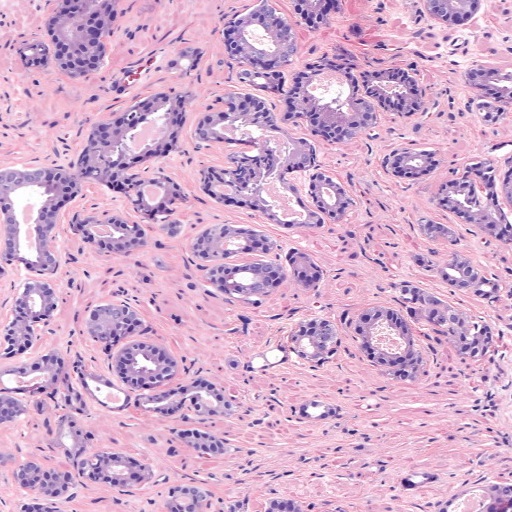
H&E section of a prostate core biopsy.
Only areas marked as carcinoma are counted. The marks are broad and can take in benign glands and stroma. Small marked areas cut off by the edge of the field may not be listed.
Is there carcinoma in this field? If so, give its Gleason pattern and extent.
Yes: adenocarcinoma of the prostate, Gleason pattern 3.
Pattern 3 in about 40% of the tissue.